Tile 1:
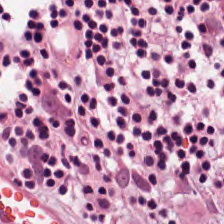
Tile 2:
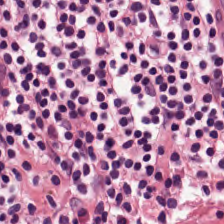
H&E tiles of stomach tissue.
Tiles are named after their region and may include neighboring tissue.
Tile 1: lymphocyte aggregate.
Tile 2: lymphocyte aggregate.